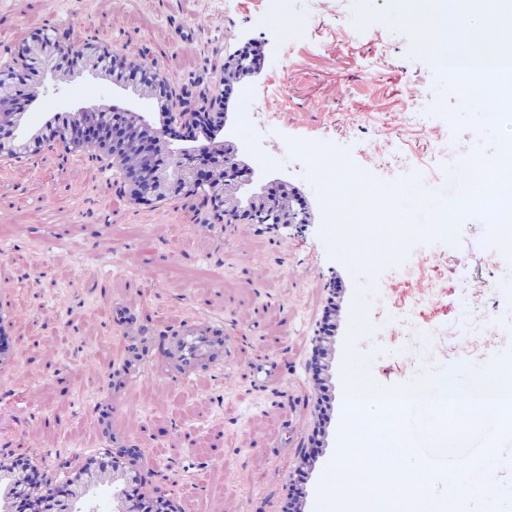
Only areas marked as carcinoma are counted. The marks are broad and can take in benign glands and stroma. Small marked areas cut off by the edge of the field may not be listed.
Prostate biopsy, hematoxylin and eosin, 10×.
No carcinoma. Benign prostate.